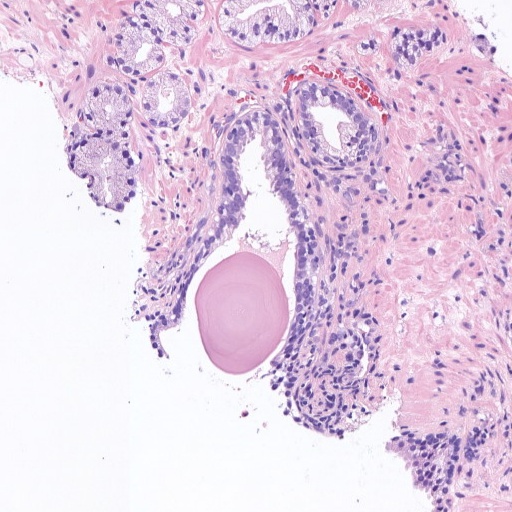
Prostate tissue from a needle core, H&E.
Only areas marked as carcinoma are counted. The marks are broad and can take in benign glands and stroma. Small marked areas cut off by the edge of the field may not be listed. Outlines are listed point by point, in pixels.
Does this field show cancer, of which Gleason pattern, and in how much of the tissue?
Yes: prostatic adenocarcinoma, Gleason pattern 3.
Pattern 3 in about 15% of the tissue.
Pattern 3:
65,168 97,209 121,222 142,191 147,136 171,132 202,109 189,64 201,36 215,32 236,51 277,49 324,31 361,0 63,0 51,91